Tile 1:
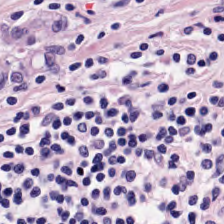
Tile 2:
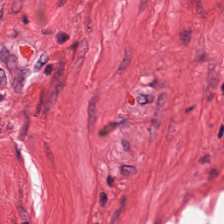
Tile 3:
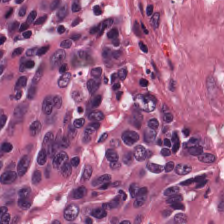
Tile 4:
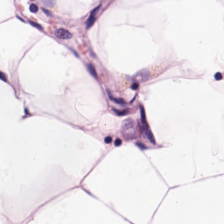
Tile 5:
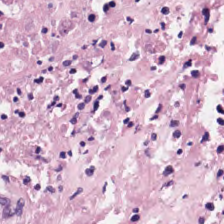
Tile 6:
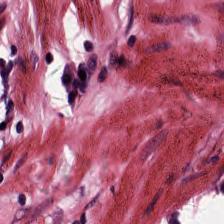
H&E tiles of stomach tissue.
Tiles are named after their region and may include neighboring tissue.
Tile 1: lymphocyte aggregate.
Tile 2: smooth muscle.
Tile 3: tumor epithelium.
Tile 4: adipose tissue.
Tile 5: debris.
Tile 6: smooth muscle.